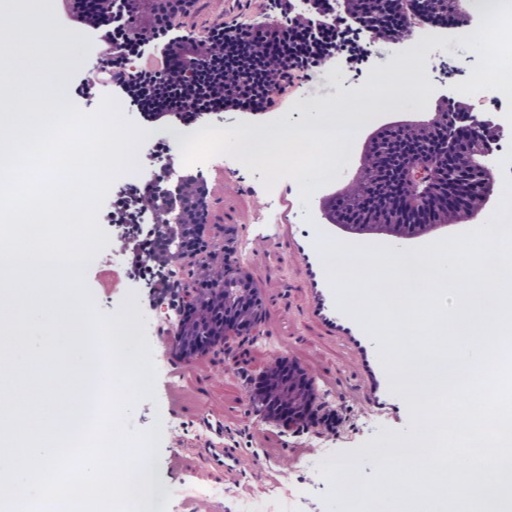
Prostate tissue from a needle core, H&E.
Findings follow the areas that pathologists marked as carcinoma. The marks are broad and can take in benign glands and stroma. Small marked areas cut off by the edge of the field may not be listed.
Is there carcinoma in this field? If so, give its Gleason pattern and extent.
Yes: prostatic adenocarcinoma, Gleason pattern 4.
Pattern 4 in about 45% of the tissue.
Cribriform pattern: absent.